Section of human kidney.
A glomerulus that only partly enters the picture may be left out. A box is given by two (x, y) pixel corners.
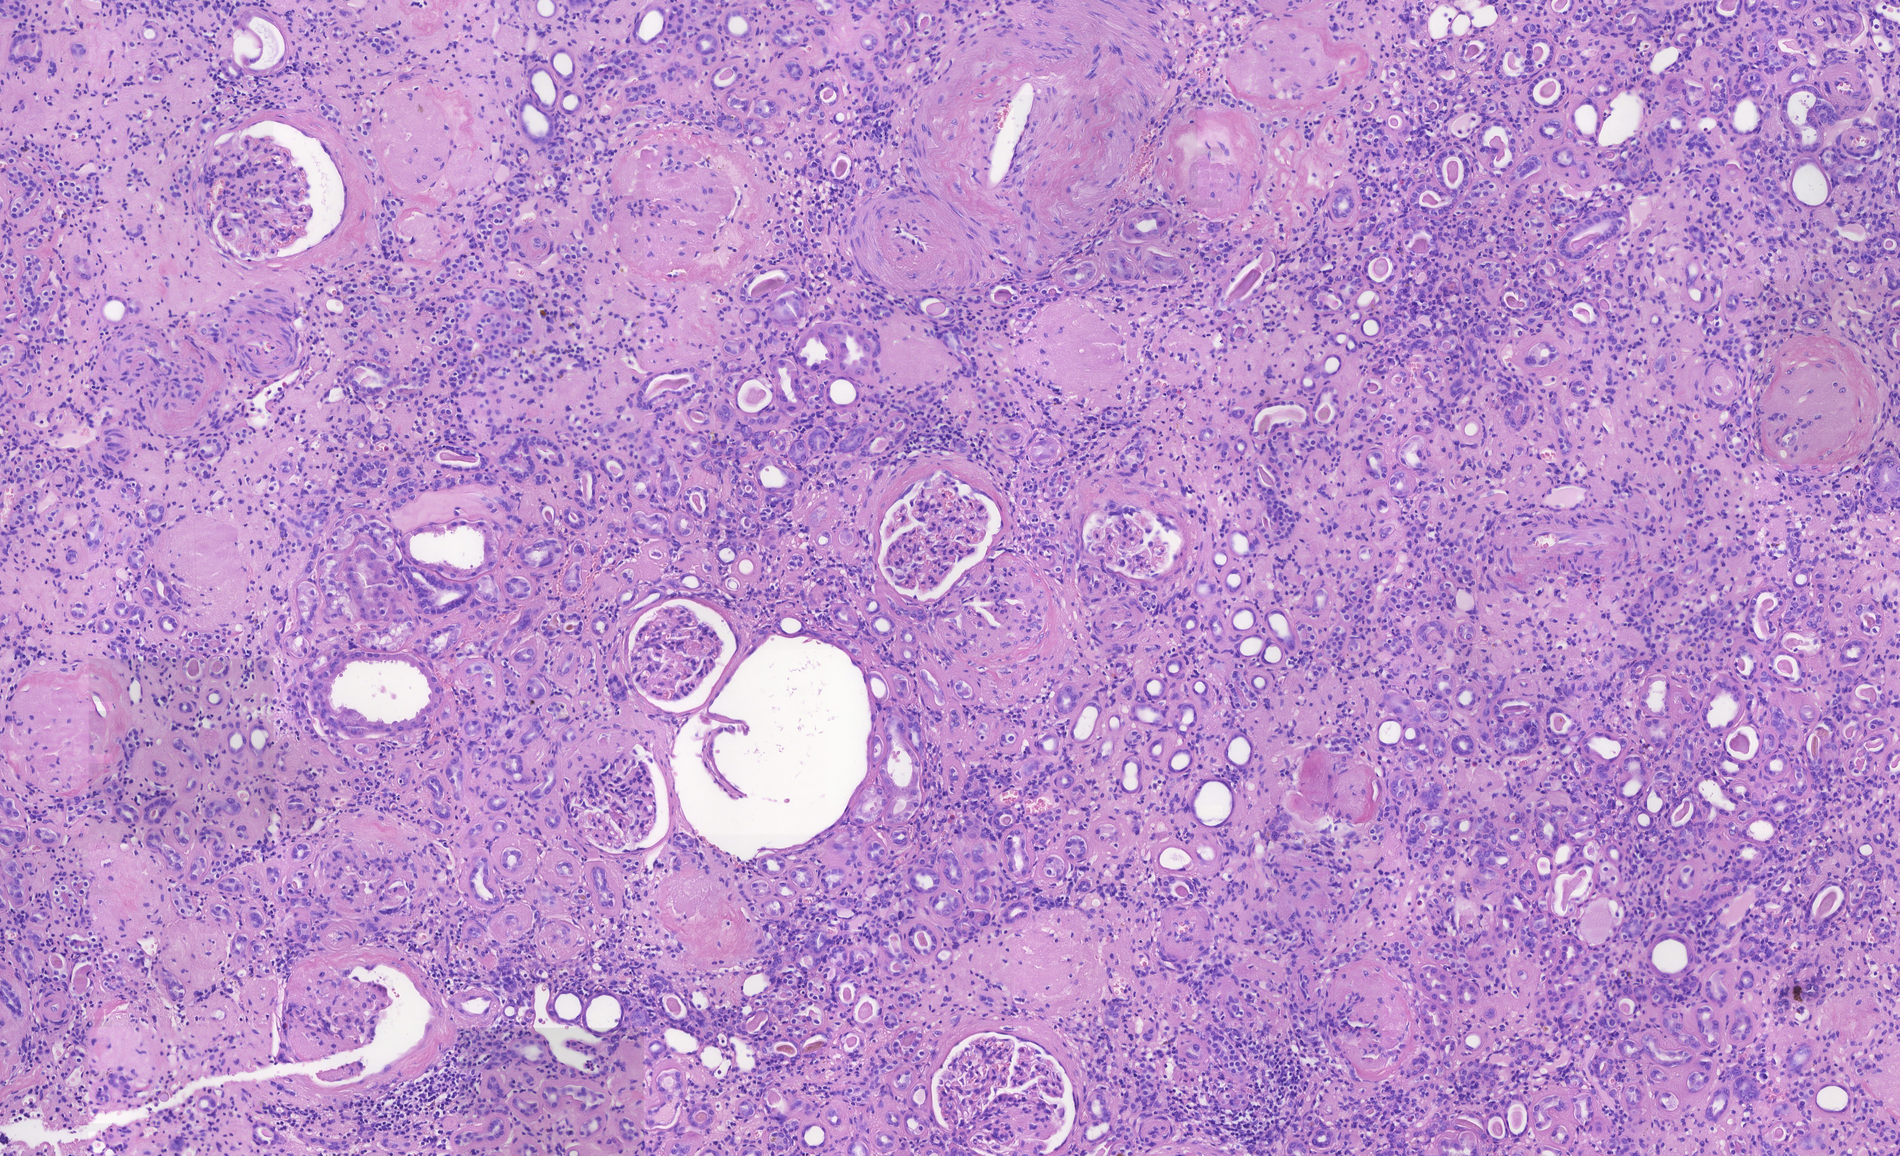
17 glomeruli: 6 non-sclerosed and 11 sclerotic, so 65% are sclerotic.
Sclerotic:
- (2, 667)-(129, 794)
- (94, 1000)-(163, 1084)
- (369, 57)-(513, 205)
- (596, 123)-(772, 281)
- (657, 873)-(757, 965)
- (1025, 303)-(1130, 402)
- (1156, 112)-(1262, 217)
- (1223, 17)-(1365, 110)
- (1289, 745)-(1384, 825)
- (1319, 955)-(1418, 1077)
- (1754, 337)-(1883, 478)
Non-sclerosed:
- (187, 111)-(352, 267)
- (562, 733)-(675, 856)
- (619, 596)-(741, 716)
- (868, 459)-(1006, 610)
- (926, 1029)-(1082, 1155) (cut by the edge)
- (1076, 494)-(1191, 585)